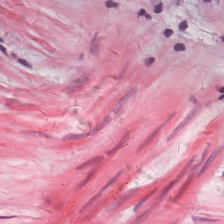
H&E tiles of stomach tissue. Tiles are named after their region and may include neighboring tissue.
Tissue type: smooth muscle.